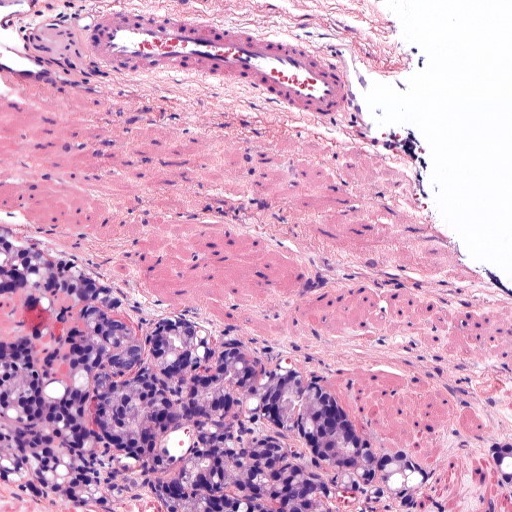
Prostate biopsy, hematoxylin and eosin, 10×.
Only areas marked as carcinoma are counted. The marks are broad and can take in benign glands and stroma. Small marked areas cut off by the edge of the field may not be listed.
Adenocarcinoma, Gleason pattern 4 in about 30% of the tissue.